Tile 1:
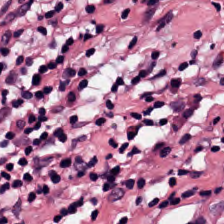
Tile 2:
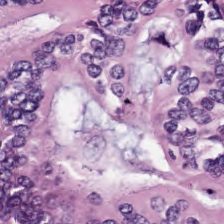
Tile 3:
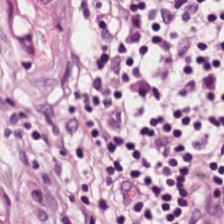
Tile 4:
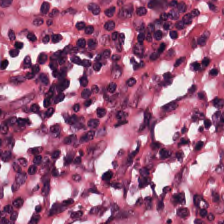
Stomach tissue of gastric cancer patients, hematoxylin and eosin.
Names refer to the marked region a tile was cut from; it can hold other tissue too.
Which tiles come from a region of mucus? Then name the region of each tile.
None of them.
Tile 1: lymphocyte aggregate.
Tile 2: tumor epithelium.
Tile 3: lymphocyte aggregate.
Tile 4: lymphocyte aggregate.